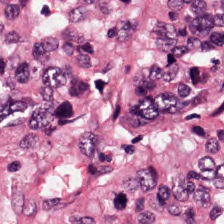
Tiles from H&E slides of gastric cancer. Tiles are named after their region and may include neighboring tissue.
Tissue class: tumor epithelium.
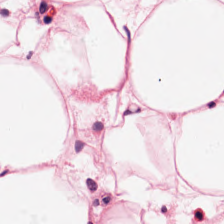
Tissue class: adipose tissue.